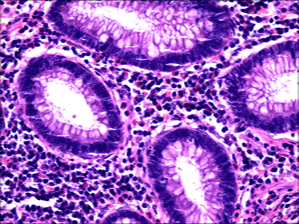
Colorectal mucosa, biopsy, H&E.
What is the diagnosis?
Low-grade intraepithelial neoplasia.